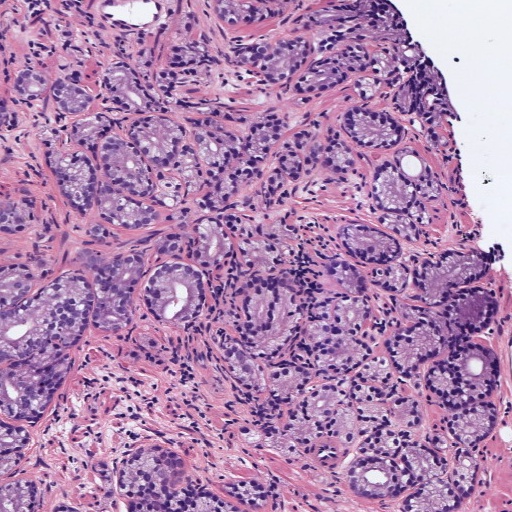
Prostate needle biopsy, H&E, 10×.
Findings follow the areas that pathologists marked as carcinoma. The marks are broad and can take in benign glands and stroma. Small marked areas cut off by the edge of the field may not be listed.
Adenocarcinoma, Gleason pattern 3 in about 25% and pattern 4 in under 5% of the tissue.